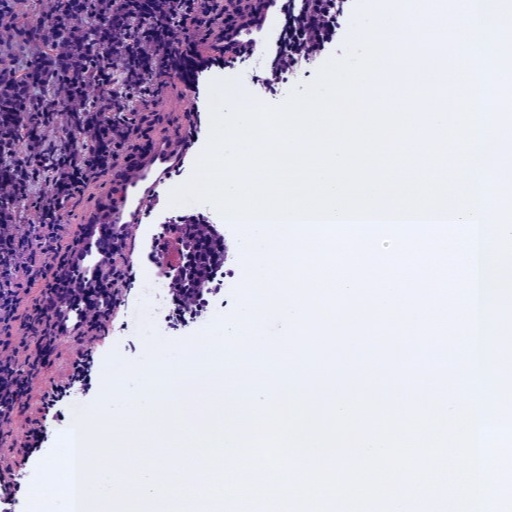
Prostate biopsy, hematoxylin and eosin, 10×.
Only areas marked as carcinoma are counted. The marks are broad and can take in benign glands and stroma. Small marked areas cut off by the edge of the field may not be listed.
Adenocarcinoma, Gleason pattern 5 in about 45% of the tissue.